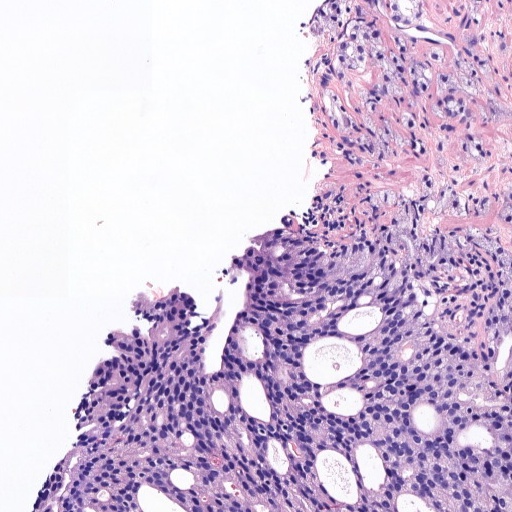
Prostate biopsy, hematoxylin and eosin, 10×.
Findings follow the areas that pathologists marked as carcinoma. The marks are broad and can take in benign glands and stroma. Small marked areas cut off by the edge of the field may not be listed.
Diagnosis: adenocarcinoma of the prostate
Gleason pattern 4: about 55% of the tissue
There is a cribriform component.